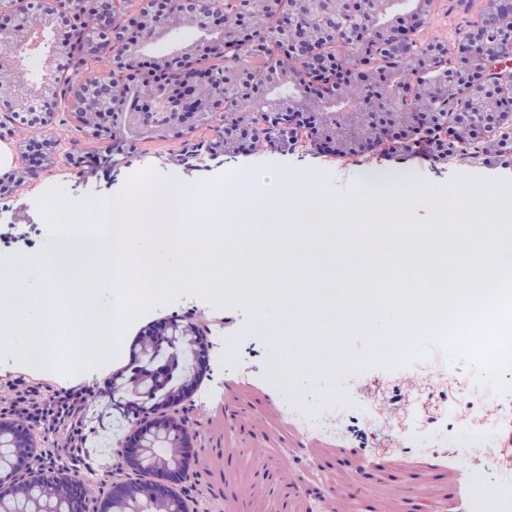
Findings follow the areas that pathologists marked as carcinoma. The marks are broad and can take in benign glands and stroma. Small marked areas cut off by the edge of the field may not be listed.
Prostate needle biopsy, H&E, 10×.
Adenocarcinoma, Gleason pattern 4 in about 50% of the tissue.